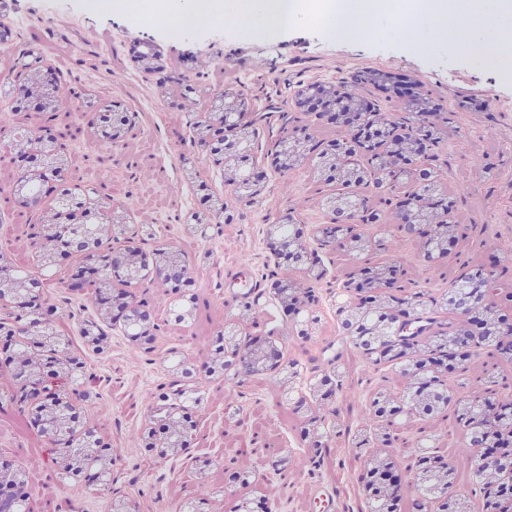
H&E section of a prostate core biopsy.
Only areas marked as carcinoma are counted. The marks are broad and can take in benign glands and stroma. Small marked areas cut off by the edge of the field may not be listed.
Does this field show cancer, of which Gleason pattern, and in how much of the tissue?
Yes: adenocarcinoma of the prostate, Gleason pattern 4.
Pattern 4 in nearly all of the tissue.